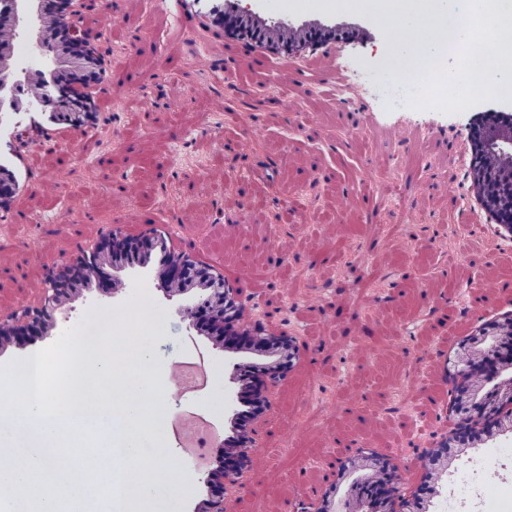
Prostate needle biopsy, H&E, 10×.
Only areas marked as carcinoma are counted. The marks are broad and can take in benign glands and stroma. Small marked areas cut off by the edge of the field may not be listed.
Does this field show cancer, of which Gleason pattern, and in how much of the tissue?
No carcinoma. Benign prostate.